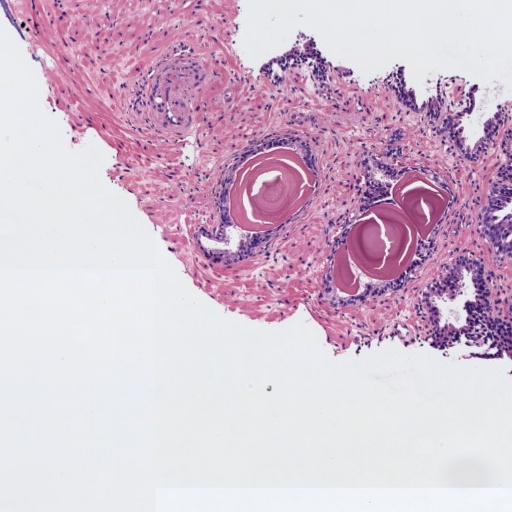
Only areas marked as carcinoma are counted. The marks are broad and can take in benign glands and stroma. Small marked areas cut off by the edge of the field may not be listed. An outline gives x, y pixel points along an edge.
H&E section of a prostate core biopsy.
No carcinoma. Benign prostate.